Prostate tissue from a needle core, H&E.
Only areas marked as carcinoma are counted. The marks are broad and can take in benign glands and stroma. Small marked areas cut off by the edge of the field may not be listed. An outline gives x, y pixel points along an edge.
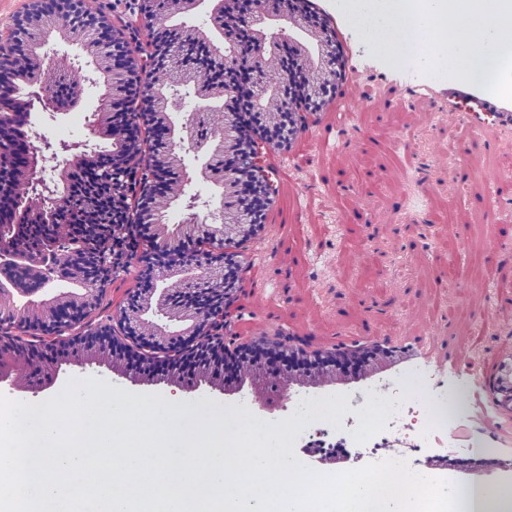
No carcinoma. Benign prostate.